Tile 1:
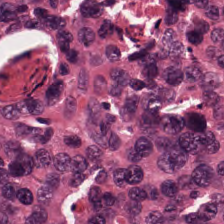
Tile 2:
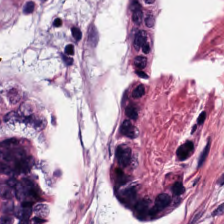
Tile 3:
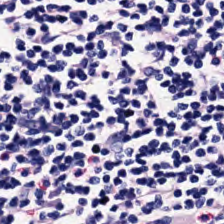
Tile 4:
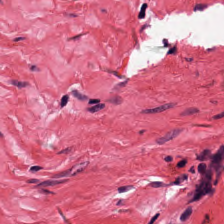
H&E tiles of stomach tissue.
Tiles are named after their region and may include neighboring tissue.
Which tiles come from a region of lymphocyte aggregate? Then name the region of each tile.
Tile 3.
Tile 1: tumor epithelium.
Tile 2: tumor epithelium.
Tile 3: lymphocyte aggregate.
Tile 4: muscle.